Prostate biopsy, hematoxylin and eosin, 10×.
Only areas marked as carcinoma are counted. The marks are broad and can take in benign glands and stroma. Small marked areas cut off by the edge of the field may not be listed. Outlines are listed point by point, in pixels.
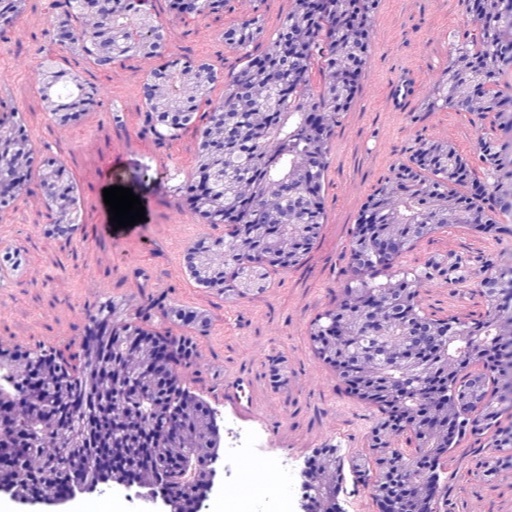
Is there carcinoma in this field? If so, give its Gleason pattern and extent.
Yes: prostatic adenocarcinoma, Gleason pattern 4.
Pattern 4 in about 15% of the tissue.
No cribriform glands.
Pattern 4:
348,0 291,0 271,41 219,94 188,197 220,229 181,257 186,282 216,306 265,292 268,272 295,271 323,240 323,146 348,121 370,47 367,17